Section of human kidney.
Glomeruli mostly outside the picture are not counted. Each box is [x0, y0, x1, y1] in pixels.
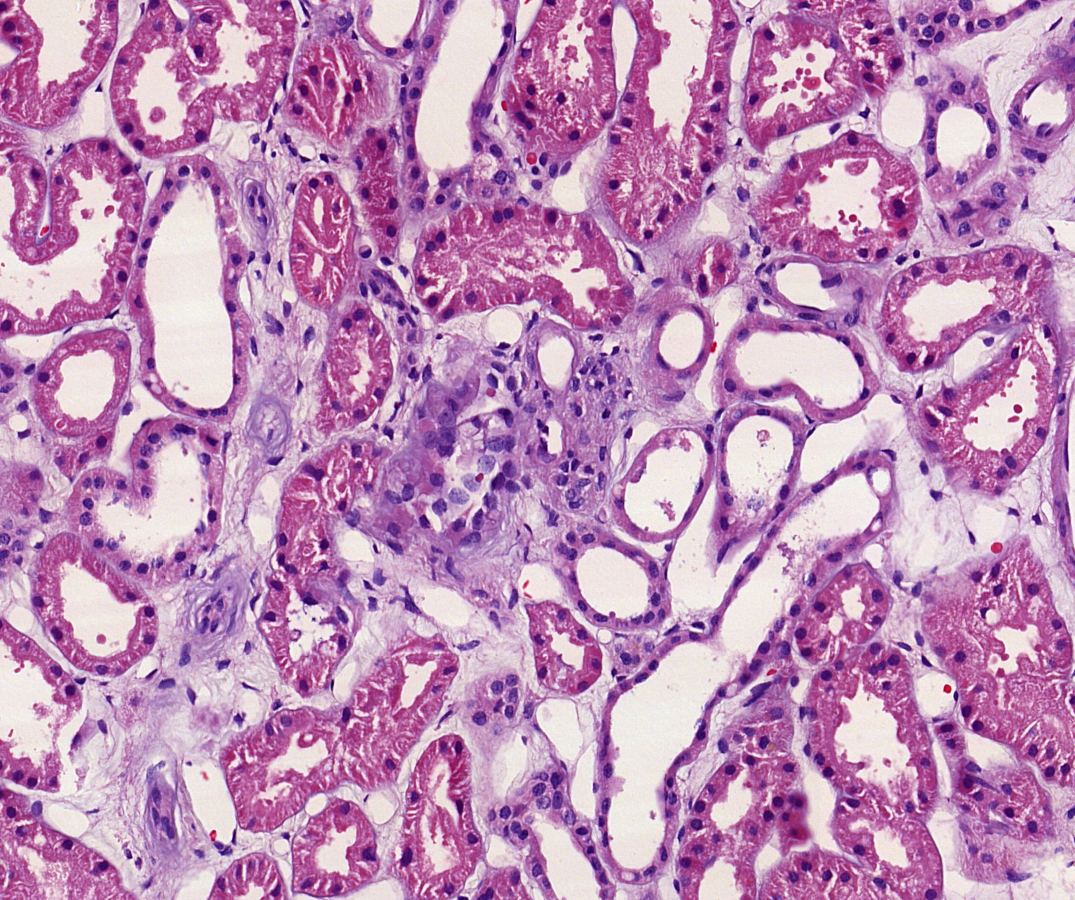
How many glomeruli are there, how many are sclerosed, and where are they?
No glomeruli in this field.